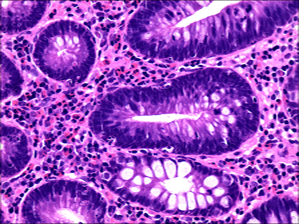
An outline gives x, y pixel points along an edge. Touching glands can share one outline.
Endoscopic biopsy of the large bowel, hematoxylin and eosin.
Glands:
0,31 10,32 33,26 43,14 46,0 0,0
0,52 0,99 20,92 22,77 12,62
0,123 0,175 13,176 20,172 29,160 27,141 22,131
22,208 22,223 103,223 106,213 104,199 89,186 60,180 29,193
57,21 40,33 33,59 52,78 81,82 94,61 94,37 81,23
259,110 255,94 236,72 201,67 168,86 108,92 89,124 100,140 116,147 172,146 180,154 220,154 255,132
104,167 103,181 110,189 155,211 216,215 234,205 238,192 234,175 192,158 127,158 118,153
124,37 150,62 226,54 291,21 298,0 142,0
298,200 286,196 279,199 275,196 247,213 242,223 298,223
287,69 283,100 287,113 298,124 298,62
The findings are those of low-grade dysplasia (intraepithelial neoplasia).